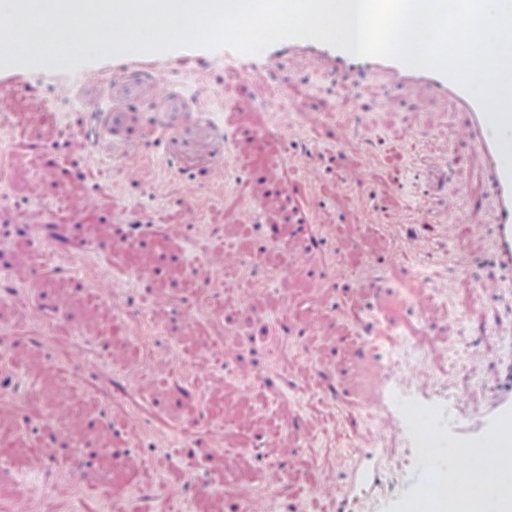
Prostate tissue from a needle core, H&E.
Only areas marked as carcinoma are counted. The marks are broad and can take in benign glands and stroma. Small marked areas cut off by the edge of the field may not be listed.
No carcinoma. Benign prostate.